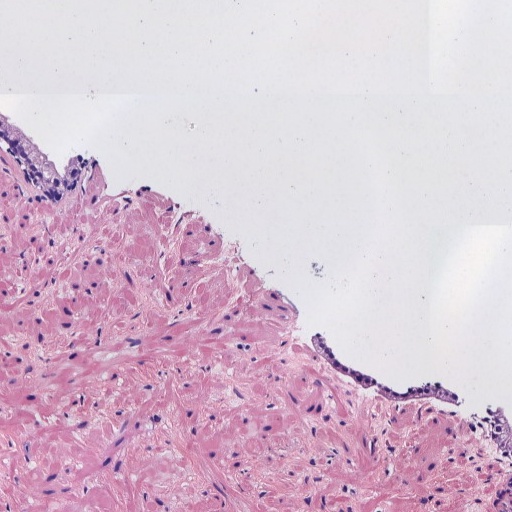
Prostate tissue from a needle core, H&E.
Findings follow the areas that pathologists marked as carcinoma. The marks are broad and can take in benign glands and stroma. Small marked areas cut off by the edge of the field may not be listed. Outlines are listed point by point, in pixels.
Benign prostatic tissue; no carcinoma.